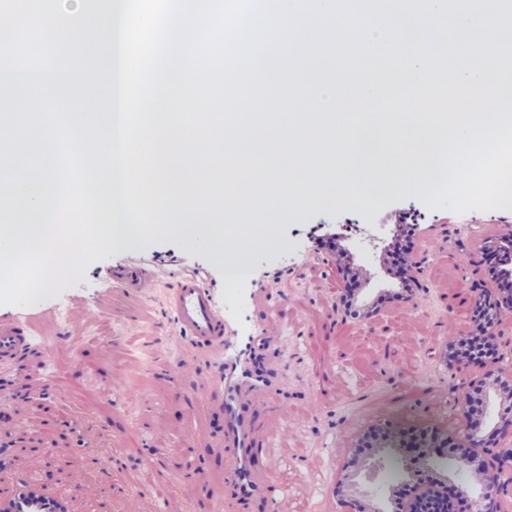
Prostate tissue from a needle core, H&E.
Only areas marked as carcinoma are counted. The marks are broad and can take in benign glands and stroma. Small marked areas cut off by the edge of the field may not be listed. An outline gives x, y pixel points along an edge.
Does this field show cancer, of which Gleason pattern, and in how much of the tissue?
No carcinoma. Benign prostate.